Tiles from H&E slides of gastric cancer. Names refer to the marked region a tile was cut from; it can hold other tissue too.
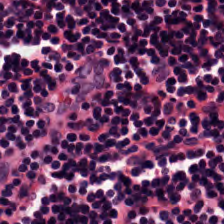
Lymphocyte aggregate.
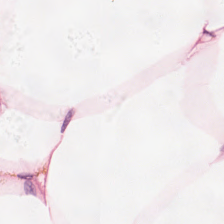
Adipose tissue.
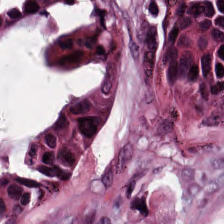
Tumor epithelium.
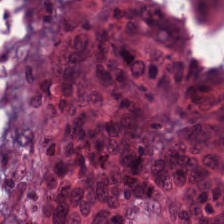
Tumor epithelium.
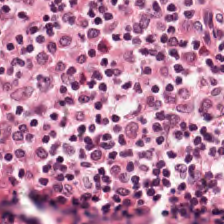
Lymphocyte aggregate.
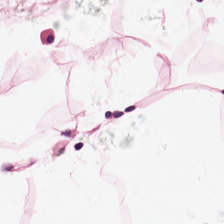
Adipose tissue.
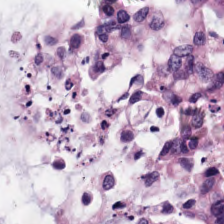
Debris.
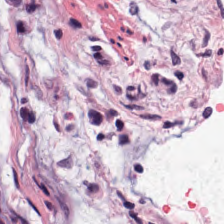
Stroma.